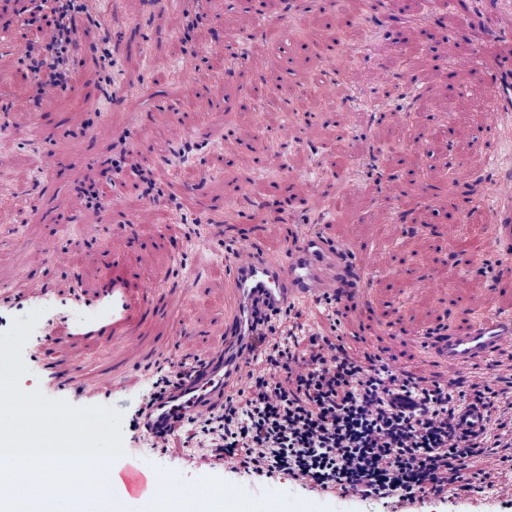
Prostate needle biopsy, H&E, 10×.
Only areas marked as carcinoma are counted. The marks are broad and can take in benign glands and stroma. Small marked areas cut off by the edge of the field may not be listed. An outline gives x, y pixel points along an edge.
No carcinoma. Benign prostate.